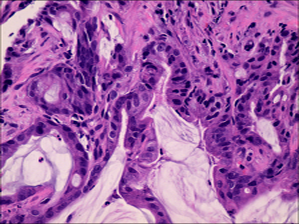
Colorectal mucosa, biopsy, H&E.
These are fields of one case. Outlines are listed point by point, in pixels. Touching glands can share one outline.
Tumor in the picture above:
0,24 17,10 32,3 33,0 0,0
7,49 0,92 17,79 22,54 60,17 78,36 66,61 32,74 30,94 46,113 0,144 0,167 32,135 55,129 70,149 73,170 59,191 52,178 0,192 0,223 47,223 85,194 117,143 122,109 128,115 127,160 119,192 128,203 147,208 156,223 171,223 146,178 167,160 149,115 157,105 199,122 215,164 218,199 232,221 271,190 298,201 298,37 284,24 253,48 247,75 232,84 216,73 211,55 201,55 169,30 140,39 135,51 126,53 87,0 47,0 40,18 29,19
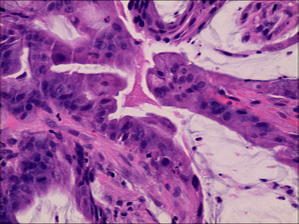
Tumor in the picture above:
0,0 0,223 19,223 19,210 56,189 86,223 201,223 173,125 153,113 109,119 126,86 117,73 51,69 128,64 139,44 120,0
128,9 148,38 189,42 205,34 226,0 129,0
154,56 147,86 158,104 213,119 298,167 298,80 245,80 200,68 184,52
235,16 234,45 243,49 247,57 272,54 282,49 298,50 298,0 249,0
Impression: adenocarcinoma.